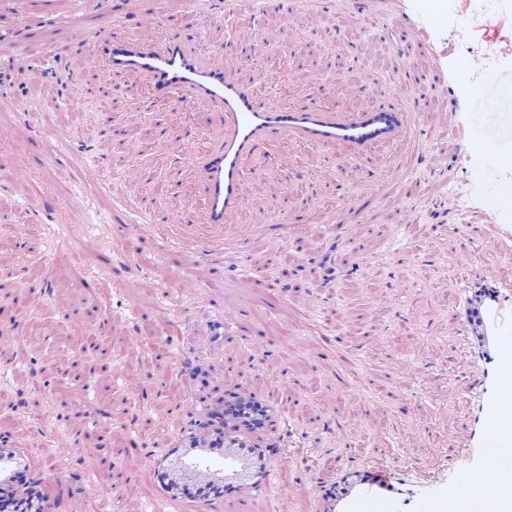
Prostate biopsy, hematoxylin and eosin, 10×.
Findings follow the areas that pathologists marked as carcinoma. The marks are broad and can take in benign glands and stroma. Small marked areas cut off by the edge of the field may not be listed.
No carcinoma. Benign prostate.